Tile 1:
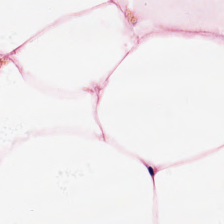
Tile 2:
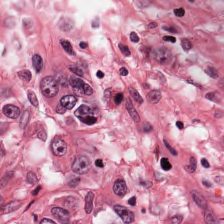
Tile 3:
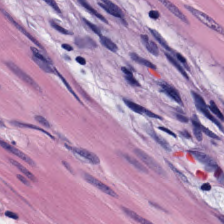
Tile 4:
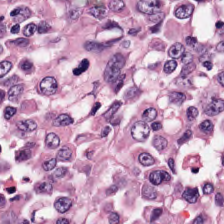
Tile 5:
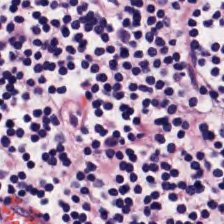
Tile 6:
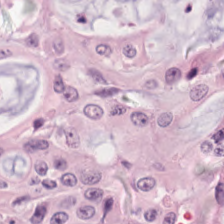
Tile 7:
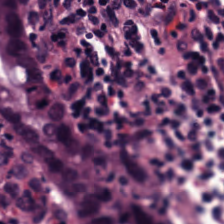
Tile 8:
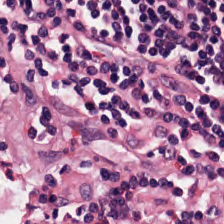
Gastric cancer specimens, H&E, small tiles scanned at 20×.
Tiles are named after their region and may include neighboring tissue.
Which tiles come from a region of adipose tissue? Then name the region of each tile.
Tile 1.
Tile 1: adipose tissue.
Tile 2: tumor epithelium.
Tile 3: muscle.
Tile 4: tumor epithelium.
Tile 5: lymphocyte aggregate.
Tile 6: tumor epithelium.
Tile 7: lymphocyte aggregate.
Tile 8: lymphocyte aggregate.